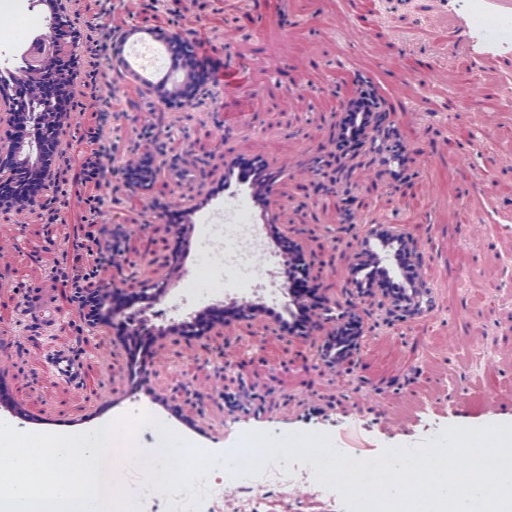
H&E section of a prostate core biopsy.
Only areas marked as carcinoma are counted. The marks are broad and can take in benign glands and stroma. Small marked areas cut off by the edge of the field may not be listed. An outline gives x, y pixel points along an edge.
Benign prostatic tissue; no carcinoma.